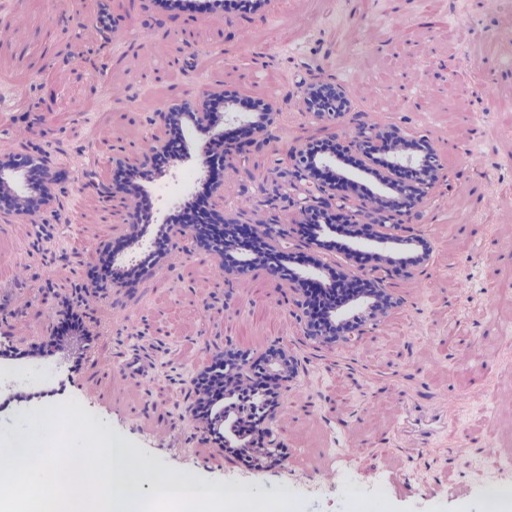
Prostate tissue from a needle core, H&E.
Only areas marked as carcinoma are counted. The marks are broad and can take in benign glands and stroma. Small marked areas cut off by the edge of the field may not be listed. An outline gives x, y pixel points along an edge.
No carcinoma. Benign prostate.